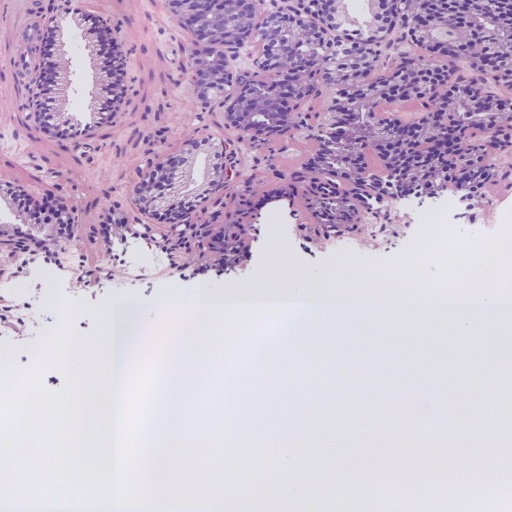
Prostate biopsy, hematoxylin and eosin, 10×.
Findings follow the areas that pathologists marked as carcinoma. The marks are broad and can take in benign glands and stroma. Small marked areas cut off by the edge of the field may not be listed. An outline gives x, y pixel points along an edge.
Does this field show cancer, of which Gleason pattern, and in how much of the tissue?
Yes: prostatic adenocarcinoma, Gleason pattern 4.
Pattern 4 in about 75% of the tissue.
Cribriform pattern: absent.
Pattern 4:
0,161 0,210 4,211 0,218 0,244 36,266 52,266 65,273 66,282 86,273 86,236 70,201 35,187 30,179
42,0 25,72 25,117 51,157 98,155 116,141 128,114 135,77 131,42 93,0 45,0 44,8
149,0 190,90 190,133 133,190 141,228 182,234 226,207 237,177 211,238 211,263 236,273 277,198 317,247 379,235 375,201 416,179 470,180 489,214 511,203 511,0 367,0 362,23 339,0 287,0 277,13 255,0